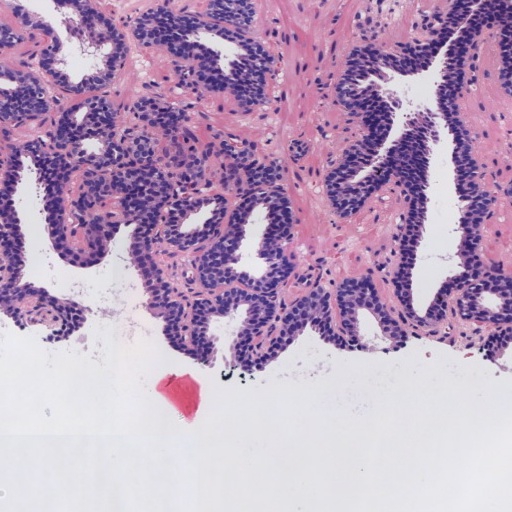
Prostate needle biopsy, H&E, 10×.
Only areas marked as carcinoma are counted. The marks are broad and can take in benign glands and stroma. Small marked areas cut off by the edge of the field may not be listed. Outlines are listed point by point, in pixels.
Benign prostatic tissue; no carcinoma.